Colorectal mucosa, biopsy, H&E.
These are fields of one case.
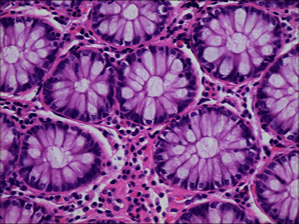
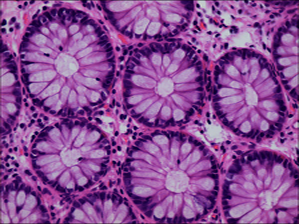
Findings: bland colorectal crypts without dysplasia.